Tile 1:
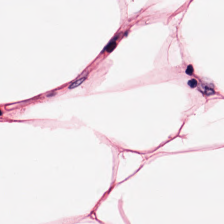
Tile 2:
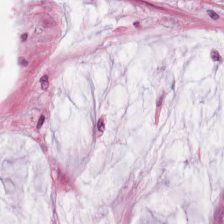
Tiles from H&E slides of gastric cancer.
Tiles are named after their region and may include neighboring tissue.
Tile 1: adipose tissue.
Tile 2: mucus.